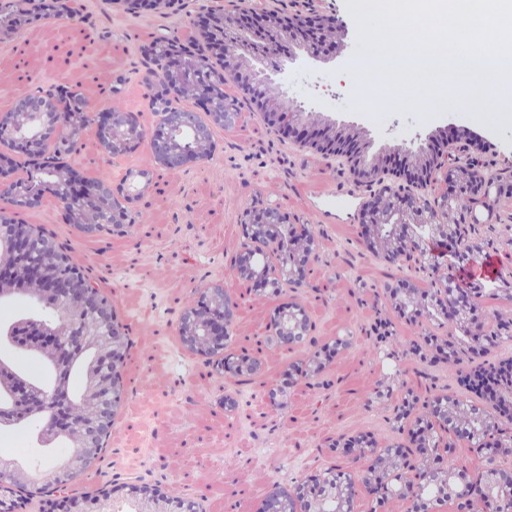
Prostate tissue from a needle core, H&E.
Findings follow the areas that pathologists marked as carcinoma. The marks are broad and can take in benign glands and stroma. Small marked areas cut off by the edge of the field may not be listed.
Prostatic adenocarcinoma, Gleason pattern 4 in about 40% and pattern 3 in about 10% of the tissue.
Cribriform glands are present.